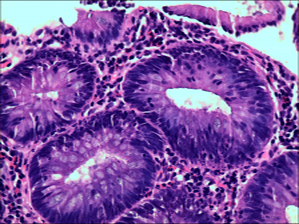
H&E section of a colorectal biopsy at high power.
Impression: low-grade intraepithelial neoplasia.